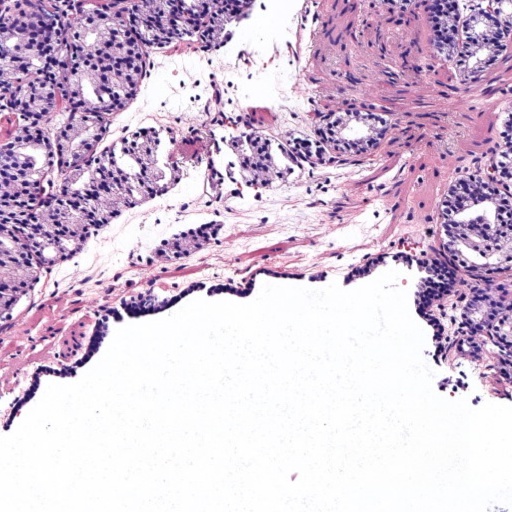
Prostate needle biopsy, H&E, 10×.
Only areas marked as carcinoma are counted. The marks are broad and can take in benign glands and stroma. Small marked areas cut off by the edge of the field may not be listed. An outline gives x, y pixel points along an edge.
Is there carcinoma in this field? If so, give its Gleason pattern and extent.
Yes: adenocarcinoma of the prostate, Gleason pattern 4.
Pattern 4 in about 40% of the tissue.
Cribriform pattern: absent.
Pattern 4:
(262, 0) (0, 0) (0, 342) (89, 241) (173, 185) (173, 145) (152, 129) (90, 162) (149, 75) (231, 50)
(368, 0) (387, 13) (422, 5) (432, 22) (435, 57) (452, 67) (460, 90) (481, 85) (505, 61) (511, 39) (511, 0)
(509, 102) (490, 116) (487, 151) (456, 166) (433, 200) (426, 231) (431, 257) (465, 283) (457, 317) (460, 330) (467, 335) (455, 343) (456, 359) (470, 368) (504, 369) (511, 375)